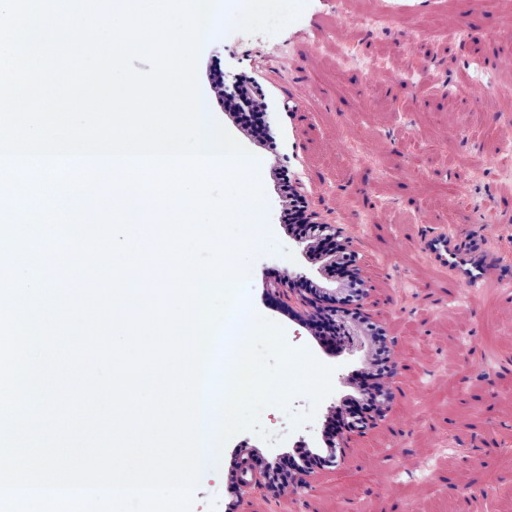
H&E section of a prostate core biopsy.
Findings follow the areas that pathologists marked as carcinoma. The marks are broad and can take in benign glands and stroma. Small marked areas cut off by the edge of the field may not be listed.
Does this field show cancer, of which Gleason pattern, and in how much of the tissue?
No carcinoma. Benign prostate.